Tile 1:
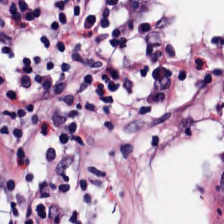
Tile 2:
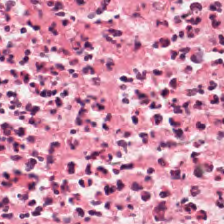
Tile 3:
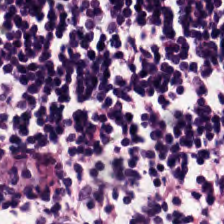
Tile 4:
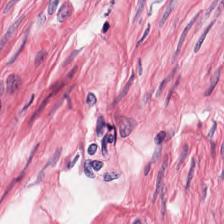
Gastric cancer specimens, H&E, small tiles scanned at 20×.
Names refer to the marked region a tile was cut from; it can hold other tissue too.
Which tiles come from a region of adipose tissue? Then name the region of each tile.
None of them.
Tile 1: lymphocyte aggregate.
Tile 2: debris.
Tile 3: lymphocyte aggregate.
Tile 4: smooth muscle.